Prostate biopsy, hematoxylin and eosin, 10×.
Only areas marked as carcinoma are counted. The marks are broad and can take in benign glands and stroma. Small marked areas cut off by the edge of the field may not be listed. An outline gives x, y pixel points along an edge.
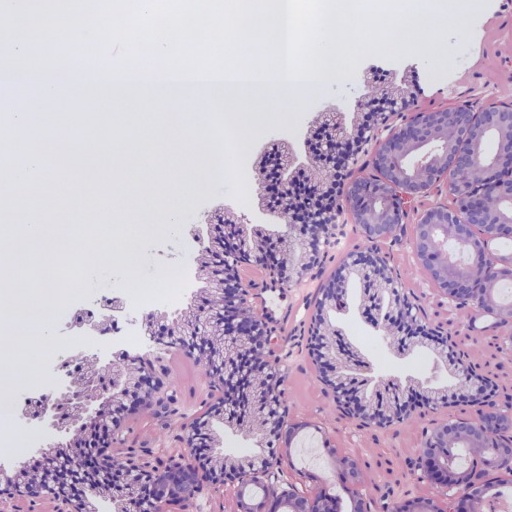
Adenocarcinoma of the prostate, Gleason pattern 3 in about 35% of the tissue.
Pattern 3:
(511, 96) (451, 100) (389, 136) (331, 193) (343, 230) (407, 262) (430, 308) (485, 363) (495, 401) (364, 444) (293, 322) (293, 425) (257, 477) (225, 488) (216, 511) (511, 511) (511, 297) (498, 297) (511, 287)